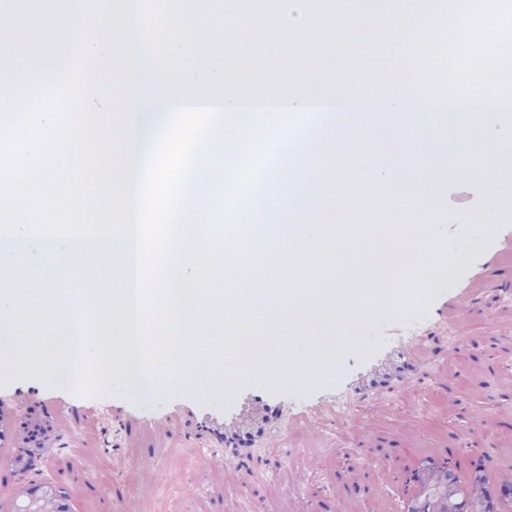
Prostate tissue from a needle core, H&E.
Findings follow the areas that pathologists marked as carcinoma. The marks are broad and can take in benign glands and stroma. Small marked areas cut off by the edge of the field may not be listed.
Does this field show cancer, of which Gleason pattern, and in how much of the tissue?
Yes: prostatic adenocarcinoma, Gleason pattern 4.
Pattern 4 in about 15% of the tissue.